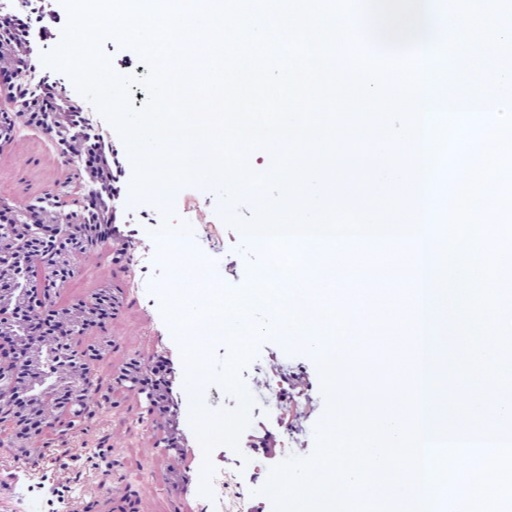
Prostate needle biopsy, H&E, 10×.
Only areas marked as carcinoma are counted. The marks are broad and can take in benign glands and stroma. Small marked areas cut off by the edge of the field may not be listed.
Diagnosis: adenocarcinoma
Gleason pattern 4: about 55% of the tissue
No cribriform glands.